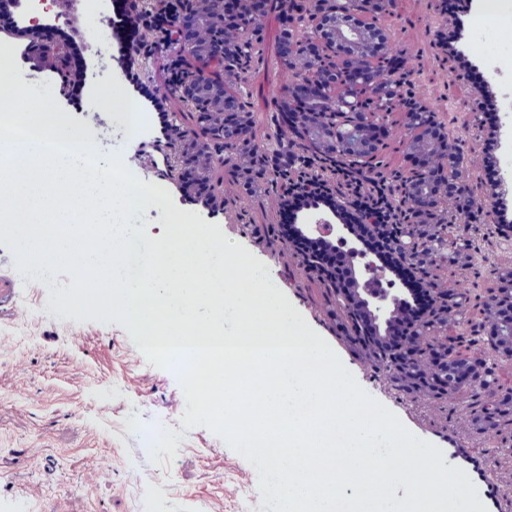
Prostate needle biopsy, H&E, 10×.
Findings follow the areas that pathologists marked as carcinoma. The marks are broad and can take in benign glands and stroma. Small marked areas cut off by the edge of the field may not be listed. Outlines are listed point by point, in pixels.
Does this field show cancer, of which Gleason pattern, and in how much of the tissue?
Yes: prostatic adenocarcinoma, Gleason pattern 4.
Pattern 4 in about 40% of the tissue.
Pattern 4:
142,0 141,58 185,121 200,206 250,229 289,184 332,184 395,237 451,328 511,378 511,268 482,252 467,134 430,113 407,64 408,0